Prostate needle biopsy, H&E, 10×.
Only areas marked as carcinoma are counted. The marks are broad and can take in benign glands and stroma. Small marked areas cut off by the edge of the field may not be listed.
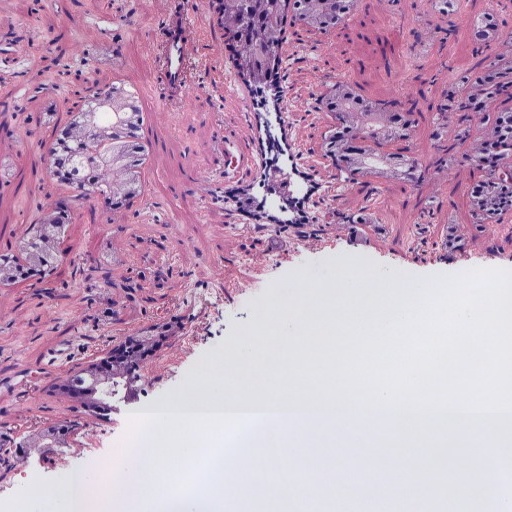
Adenocarcinoma of the prostate, Gleason pattern 5 in about 20% and pattern 4 in about 15% of the tissue.